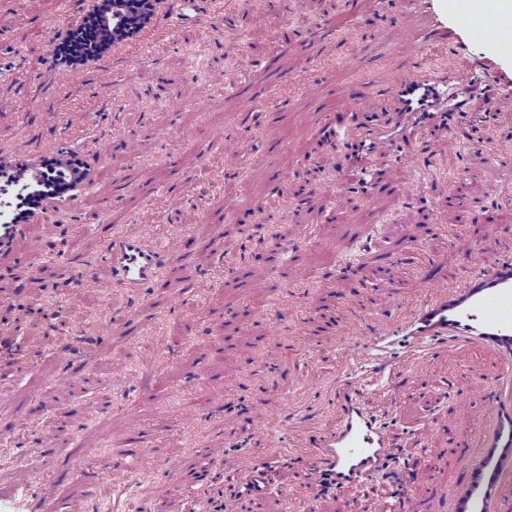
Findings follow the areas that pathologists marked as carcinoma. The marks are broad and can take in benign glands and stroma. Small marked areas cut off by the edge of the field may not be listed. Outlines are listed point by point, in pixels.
Prostate needle biopsy, H&E, 10×.
Benign prostatic tissue; no carcinoma.